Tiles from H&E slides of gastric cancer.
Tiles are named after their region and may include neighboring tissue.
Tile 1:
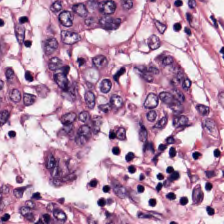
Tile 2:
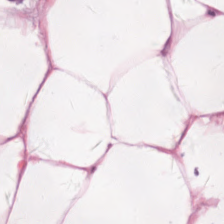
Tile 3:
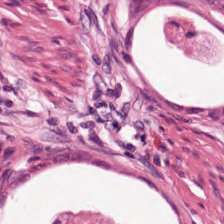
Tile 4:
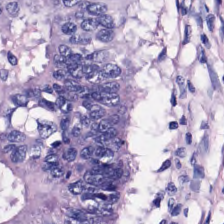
Tile 1: tumor epithelium.
Tile 2: adipose tissue.
Tile 3: smooth muscle.
Tile 4: tumor epithelium.